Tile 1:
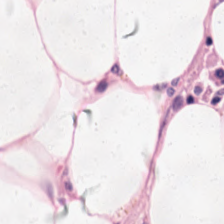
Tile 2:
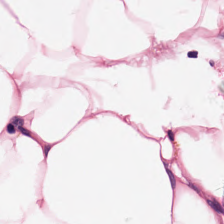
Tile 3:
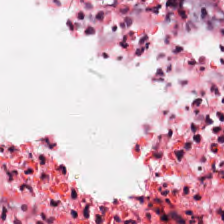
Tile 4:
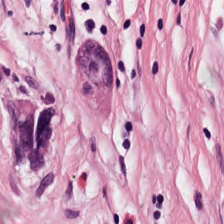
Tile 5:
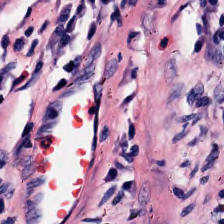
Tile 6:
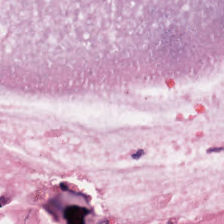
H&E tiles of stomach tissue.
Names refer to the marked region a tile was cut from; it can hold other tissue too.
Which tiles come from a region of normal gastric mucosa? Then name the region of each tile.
None of them.
Tile 1: adipose tissue.
Tile 2: adipose tissue.
Tile 3: debris.
Tile 4: stroma.
Tile 5: stroma.
Tile 6: mucin.